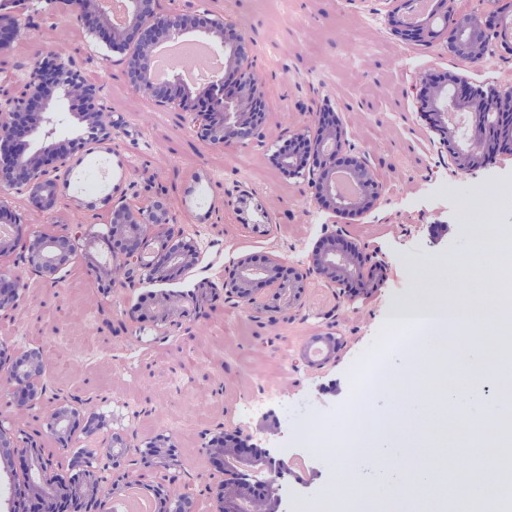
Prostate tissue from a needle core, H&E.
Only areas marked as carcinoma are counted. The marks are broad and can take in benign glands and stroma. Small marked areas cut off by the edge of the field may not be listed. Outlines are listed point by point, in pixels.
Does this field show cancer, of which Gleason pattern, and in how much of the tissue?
Yes: adenocarcinoma, Gleason pattern 3.
Pattern 3 in nearly all of the tissue.
Pattern 3:
(0, 0) (0, 511) (277, 511) (279, 472) (228, 422) (339, 369) (387, 286) (378, 166) (511, 166) (511, 0)